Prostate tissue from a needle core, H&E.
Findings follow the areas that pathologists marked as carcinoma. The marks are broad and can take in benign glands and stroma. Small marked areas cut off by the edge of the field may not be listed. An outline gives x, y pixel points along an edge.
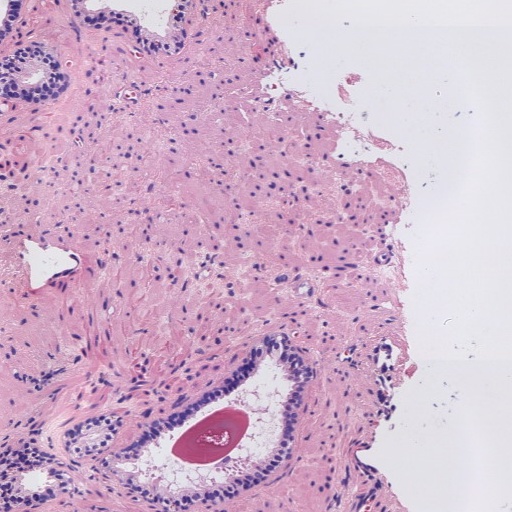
Benign prostatic tissue; no carcinoma.